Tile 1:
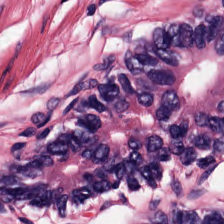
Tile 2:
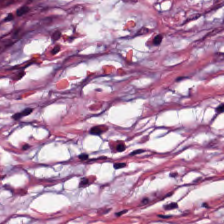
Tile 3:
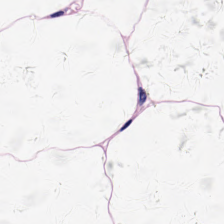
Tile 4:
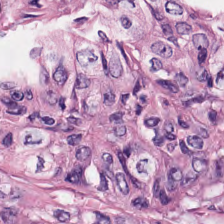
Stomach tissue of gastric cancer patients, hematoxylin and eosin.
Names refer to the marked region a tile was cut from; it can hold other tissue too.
Tile 1: tumor epithelium.
Tile 2: stroma.
Tile 3: adipose tissue.
Tile 4: tumor epithelium.